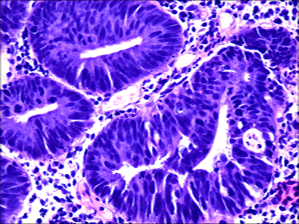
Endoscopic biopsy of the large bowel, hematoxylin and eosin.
Impression: adenocarcinoma.